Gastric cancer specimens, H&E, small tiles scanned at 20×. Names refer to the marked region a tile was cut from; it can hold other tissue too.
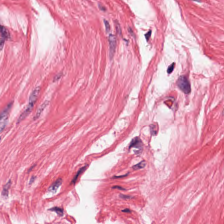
Region of muscle.
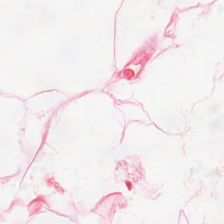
Region of adipose tissue.
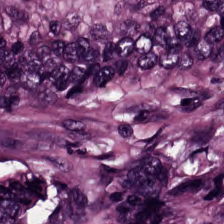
Region of tumor epithelium.
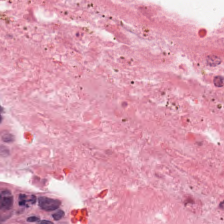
Region of debris.